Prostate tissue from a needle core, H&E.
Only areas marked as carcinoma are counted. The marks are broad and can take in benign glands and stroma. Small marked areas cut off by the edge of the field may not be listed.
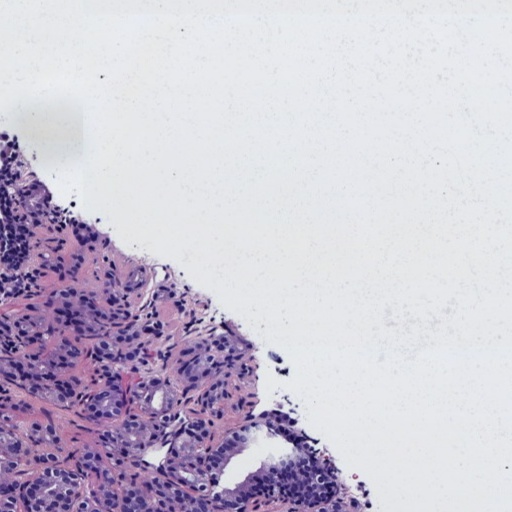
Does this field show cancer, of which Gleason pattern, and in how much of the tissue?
Yes: adenocarcinoma of the prostate, Gleason pattern 4.
Pattern 4 in about 40% of the tissue.